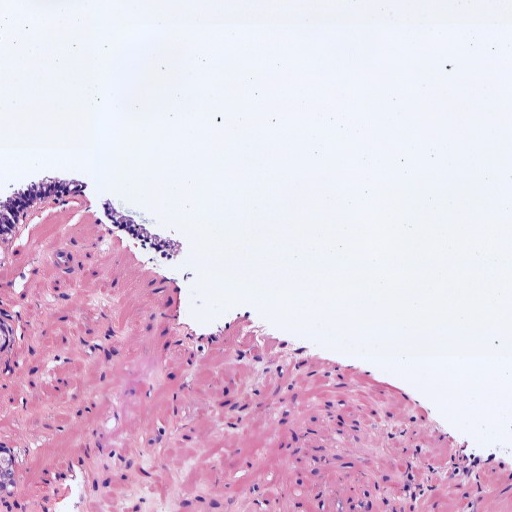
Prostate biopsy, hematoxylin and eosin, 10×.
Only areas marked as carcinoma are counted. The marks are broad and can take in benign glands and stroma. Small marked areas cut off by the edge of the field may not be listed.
Benign prostatic tissue; no carcinoma.